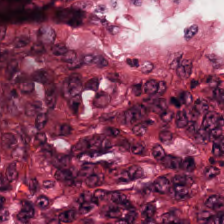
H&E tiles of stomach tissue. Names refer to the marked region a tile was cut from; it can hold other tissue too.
Region of tumor epithelium.
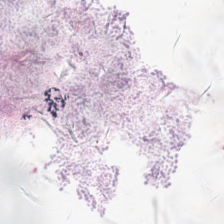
Region of debris.
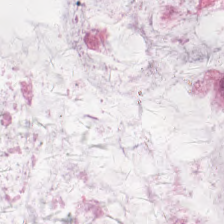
Region of mucin.
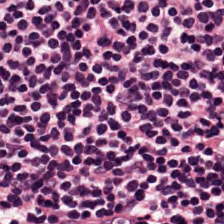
Region of lymphocyte aggregate.